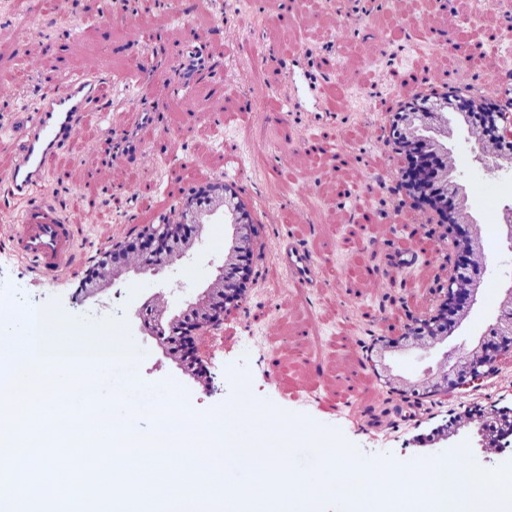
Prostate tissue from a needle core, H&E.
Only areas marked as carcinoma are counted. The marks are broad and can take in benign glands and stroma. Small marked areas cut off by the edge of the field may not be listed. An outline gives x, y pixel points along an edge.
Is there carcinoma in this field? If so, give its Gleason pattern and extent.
Benign prostatic tissue; no carcinoma.